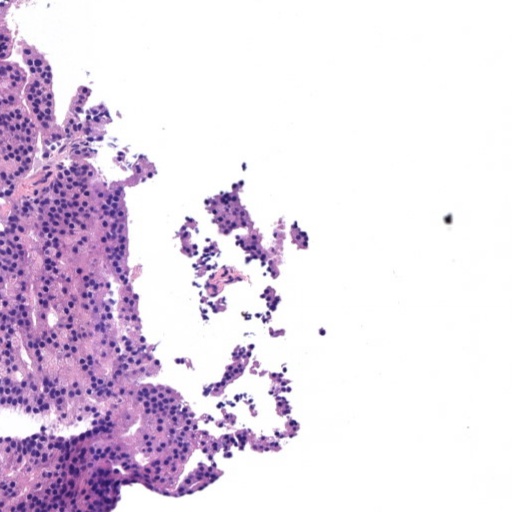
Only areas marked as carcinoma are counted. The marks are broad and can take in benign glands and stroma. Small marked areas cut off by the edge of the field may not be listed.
H&E section of a prostate core biopsy.
Adenocarcinoma, Gleason pattern 4 in about 65% of the tissue.
No cribriform glands.